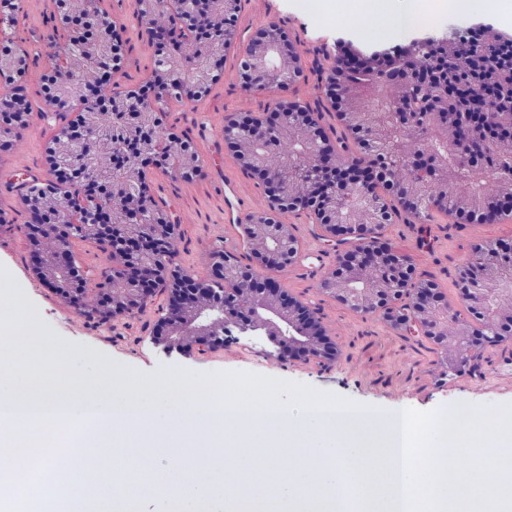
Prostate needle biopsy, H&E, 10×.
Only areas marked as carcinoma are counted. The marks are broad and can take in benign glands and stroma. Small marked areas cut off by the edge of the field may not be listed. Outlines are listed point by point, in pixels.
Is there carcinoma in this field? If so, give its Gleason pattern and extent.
Yes: adenocarcinoma, Gleason pattern 4.
Pattern 4 in nearly all of the tissue.
Cribriform glands are present.
Pattern 4:
0,0 0,241 73,337 115,312 141,360 316,376 370,340 432,376 511,353 510,245 452,264 468,241 360,199 261,0
475,29 376,60 336,44 324,85 327,110 408,218 422,222 431,208 466,226 510,216 511,37